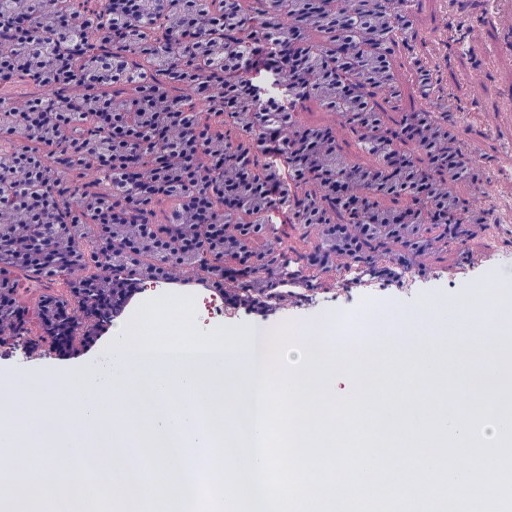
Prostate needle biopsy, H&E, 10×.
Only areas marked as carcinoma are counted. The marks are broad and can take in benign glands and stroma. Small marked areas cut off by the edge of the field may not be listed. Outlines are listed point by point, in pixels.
Diagnosis: adenocarcinoma of the prostate
Gleason pattern 5: about 85% of the tissue
Pattern 5:
(0, 0) (0, 333) (182, 274) (279, 305) (508, 255) (424, 0)